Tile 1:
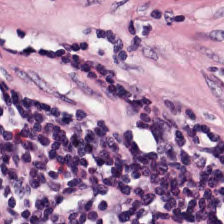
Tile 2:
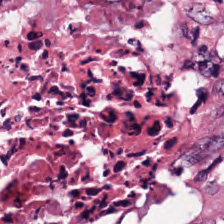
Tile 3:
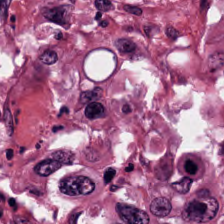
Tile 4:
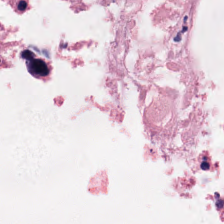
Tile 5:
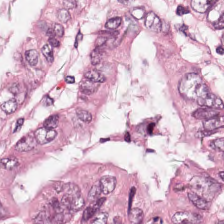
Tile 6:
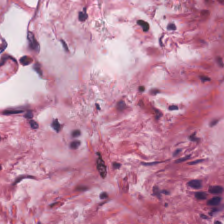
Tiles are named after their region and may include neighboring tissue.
Gastric cancer specimens, H&E, small tiles scanned at 20×.
Tile 1: lymphocyte aggregate.
Tile 2: debris.
Tile 3: tumor epithelium.
Tile 4: mucus.
Tile 5: tumor epithelium.
Tile 6: stroma.